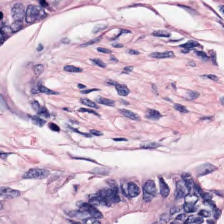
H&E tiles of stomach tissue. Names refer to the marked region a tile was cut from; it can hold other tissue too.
Stroma.
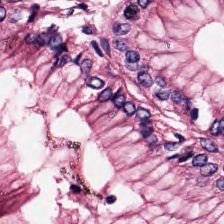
Normal gastric mucosa.